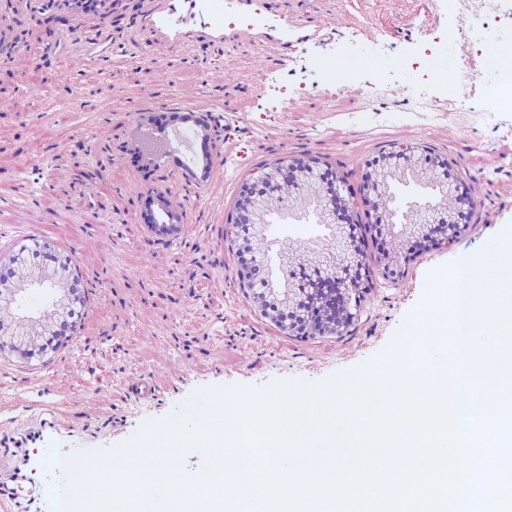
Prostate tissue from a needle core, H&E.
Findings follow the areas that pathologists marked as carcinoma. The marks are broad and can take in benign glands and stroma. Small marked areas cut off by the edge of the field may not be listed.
No carcinoma. Benign prostate.